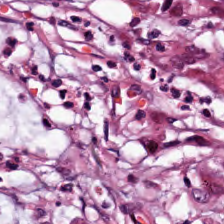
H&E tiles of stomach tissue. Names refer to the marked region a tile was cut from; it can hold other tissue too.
Stroma.
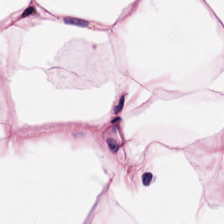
Adipose tissue.
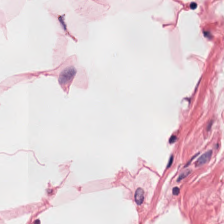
Adipose tissue.
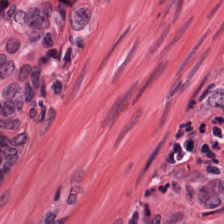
Smooth muscle.
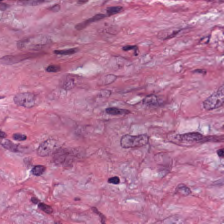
Stroma.
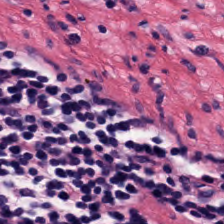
Lymphocyte aggregate.